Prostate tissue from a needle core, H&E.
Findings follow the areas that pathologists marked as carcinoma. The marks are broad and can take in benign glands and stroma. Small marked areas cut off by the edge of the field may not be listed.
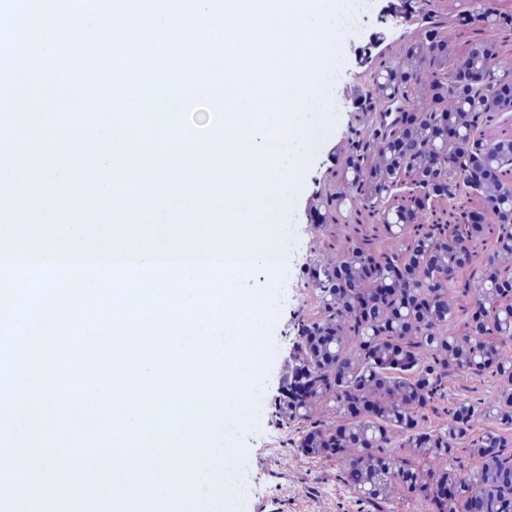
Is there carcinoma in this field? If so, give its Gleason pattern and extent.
Yes: adenocarcinoma, Gleason pattern 4.
Pattern 4 in about 90% of the tissue.
Cribriform pattern: absent.